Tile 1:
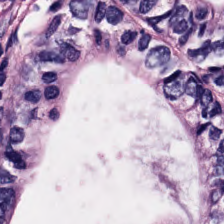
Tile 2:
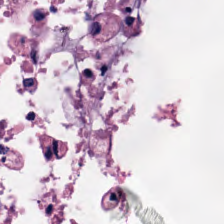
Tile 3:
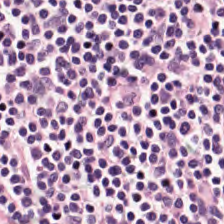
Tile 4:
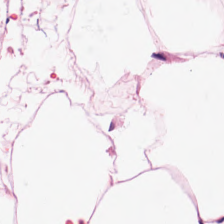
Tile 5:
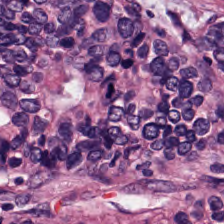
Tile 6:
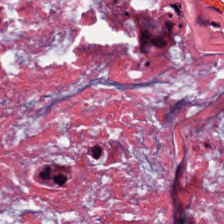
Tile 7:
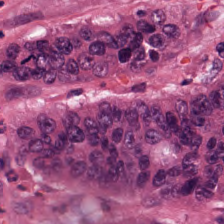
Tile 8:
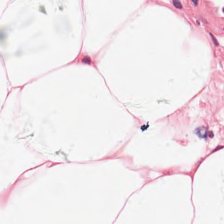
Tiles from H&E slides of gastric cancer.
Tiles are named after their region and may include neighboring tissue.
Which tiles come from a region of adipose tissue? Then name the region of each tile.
Tiles 4 and 8.
Tile 1: tumor epithelium.
Tile 2: debris.
Tile 3: lymphocyte aggregate.
Tile 4: adipose tissue.
Tile 5: tumor epithelium.
Tile 6: debris.
Tile 7: tumor epithelium.
Tile 8: adipose tissue.